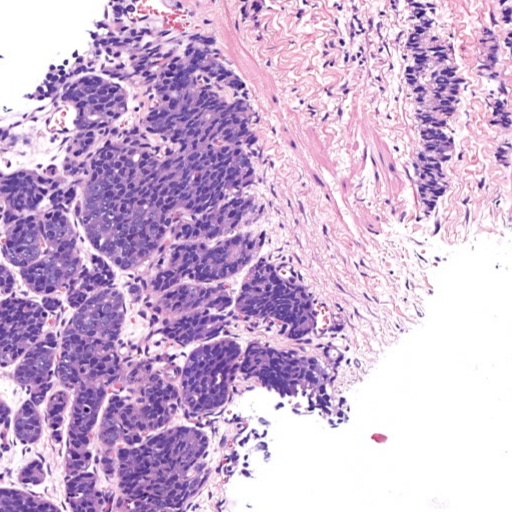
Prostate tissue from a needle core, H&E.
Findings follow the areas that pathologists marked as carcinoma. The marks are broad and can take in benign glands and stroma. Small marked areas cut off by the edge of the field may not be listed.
Adenocarcinoma of the prostate, Gleason pattern 5 in about 55% of the tissue.